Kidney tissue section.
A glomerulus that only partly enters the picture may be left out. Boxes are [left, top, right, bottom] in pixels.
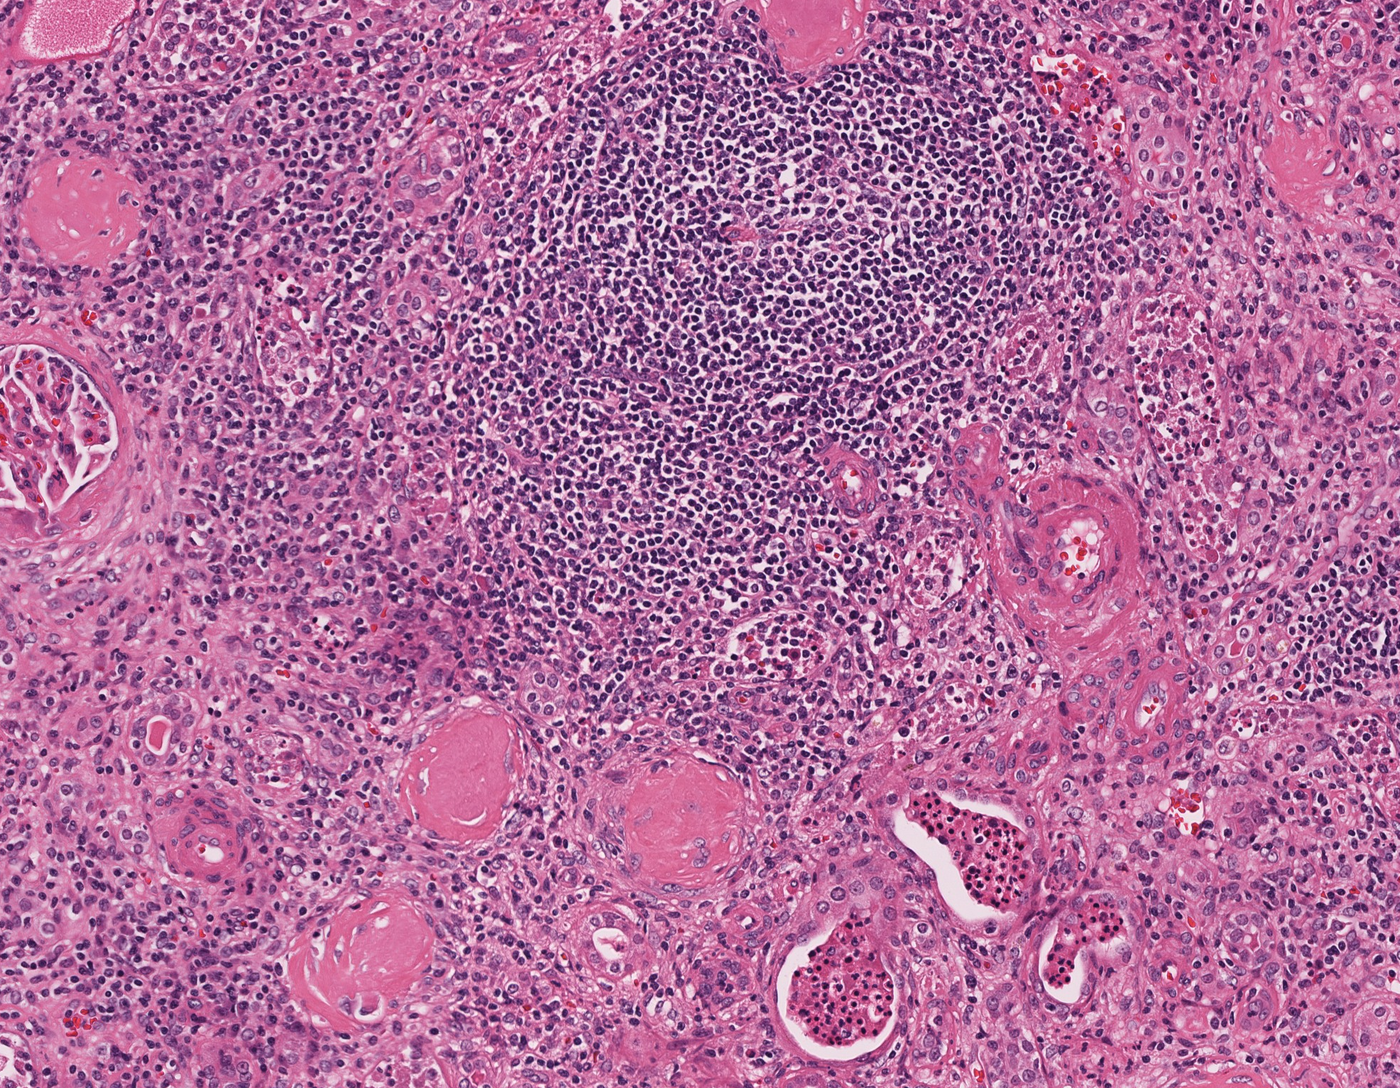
9 glomeruli: 3 non-sclerosed and 6 sclerotic, so 67% are sclerotic.
Non-sclerosed:
- [0, 330, 151, 543] (cut by the edge)
- [769, 904, 909, 1066]
- [887, 781, 1045, 938]
Sclerotic:
- [19, 159, 149, 276]
- [270, 887, 447, 1045]
- [385, 691, 533, 852]
- [600, 741, 748, 903]
- [755, 0, 884, 75] (cut by the edge)
- [991, 488, 1145, 625]